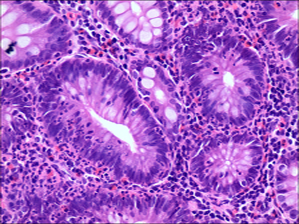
Colorectal mucosa, biopsy, H&E.
Diagnosis: low-grade intraepithelial neoplasia.